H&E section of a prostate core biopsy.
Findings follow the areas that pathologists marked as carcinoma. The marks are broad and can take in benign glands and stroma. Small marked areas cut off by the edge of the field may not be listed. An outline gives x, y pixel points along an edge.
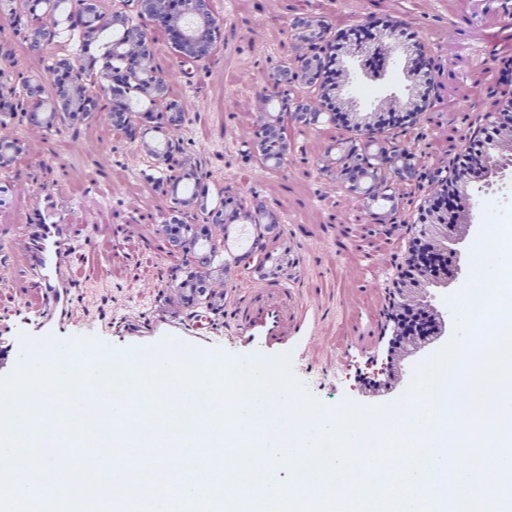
Adenocarcinoma of the prostate, Gleason pattern 4 in about 15% of the tissue.
Pattern 4:
(0, 0) (0, 214) (25, 203) (16, 168) (35, 145) (17, 126) (71, 126) (125, 154) (144, 128) (192, 125) (163, 48) (123, 10) (97, 0)